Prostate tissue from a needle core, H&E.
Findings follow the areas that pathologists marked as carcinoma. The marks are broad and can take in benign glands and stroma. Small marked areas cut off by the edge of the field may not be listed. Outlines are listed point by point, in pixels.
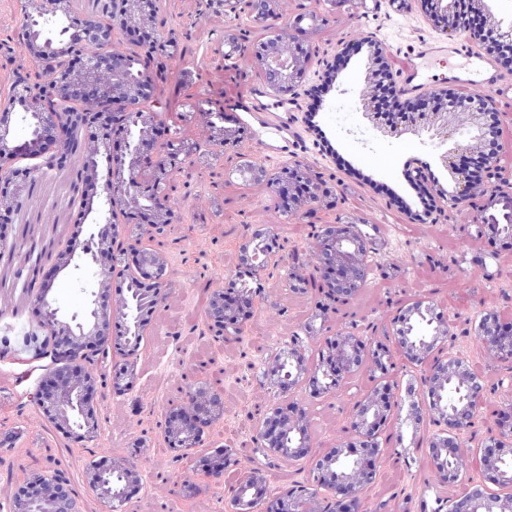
Adenocarcinoma, Gleason pattern 3 in about 70% of the tissue.
Pattern 3:
0,405 0,511 83,511 78,488 28,422 9,418
0,0 0,177 59,143 64,97 153,100 124,123 105,355 24,386 85,511 511,511 511,180 400,233 293,129 355,0 175,0 187,66 155,100 151,59